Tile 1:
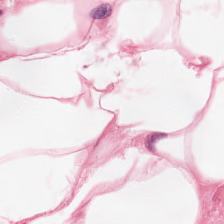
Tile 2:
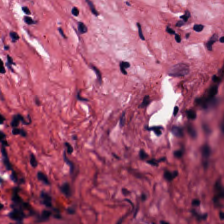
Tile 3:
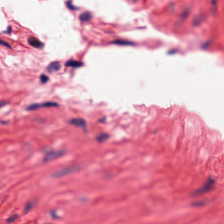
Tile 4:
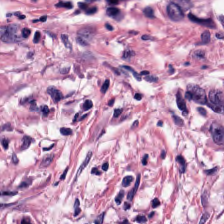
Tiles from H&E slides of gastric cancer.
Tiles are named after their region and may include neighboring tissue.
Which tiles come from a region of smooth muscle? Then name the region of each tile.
Tile 3.
Tile 1: adipose tissue.
Tile 2: stroma.
Tile 3: smooth muscle.
Tile 4: stroma.